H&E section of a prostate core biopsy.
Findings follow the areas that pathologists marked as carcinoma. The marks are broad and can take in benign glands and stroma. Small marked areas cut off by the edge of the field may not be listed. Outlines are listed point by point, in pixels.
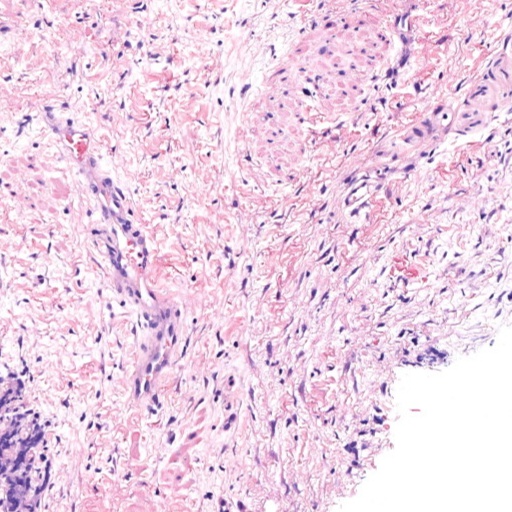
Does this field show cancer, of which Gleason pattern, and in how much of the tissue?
Yes: prostatic adenocarcinoma, Gleason pattern 5.
Pattern 5 in under 5% of the tissue.
Pattern 5:
10,369 0,374 0,511 39,511 51,472 40,415 27,407 24,382